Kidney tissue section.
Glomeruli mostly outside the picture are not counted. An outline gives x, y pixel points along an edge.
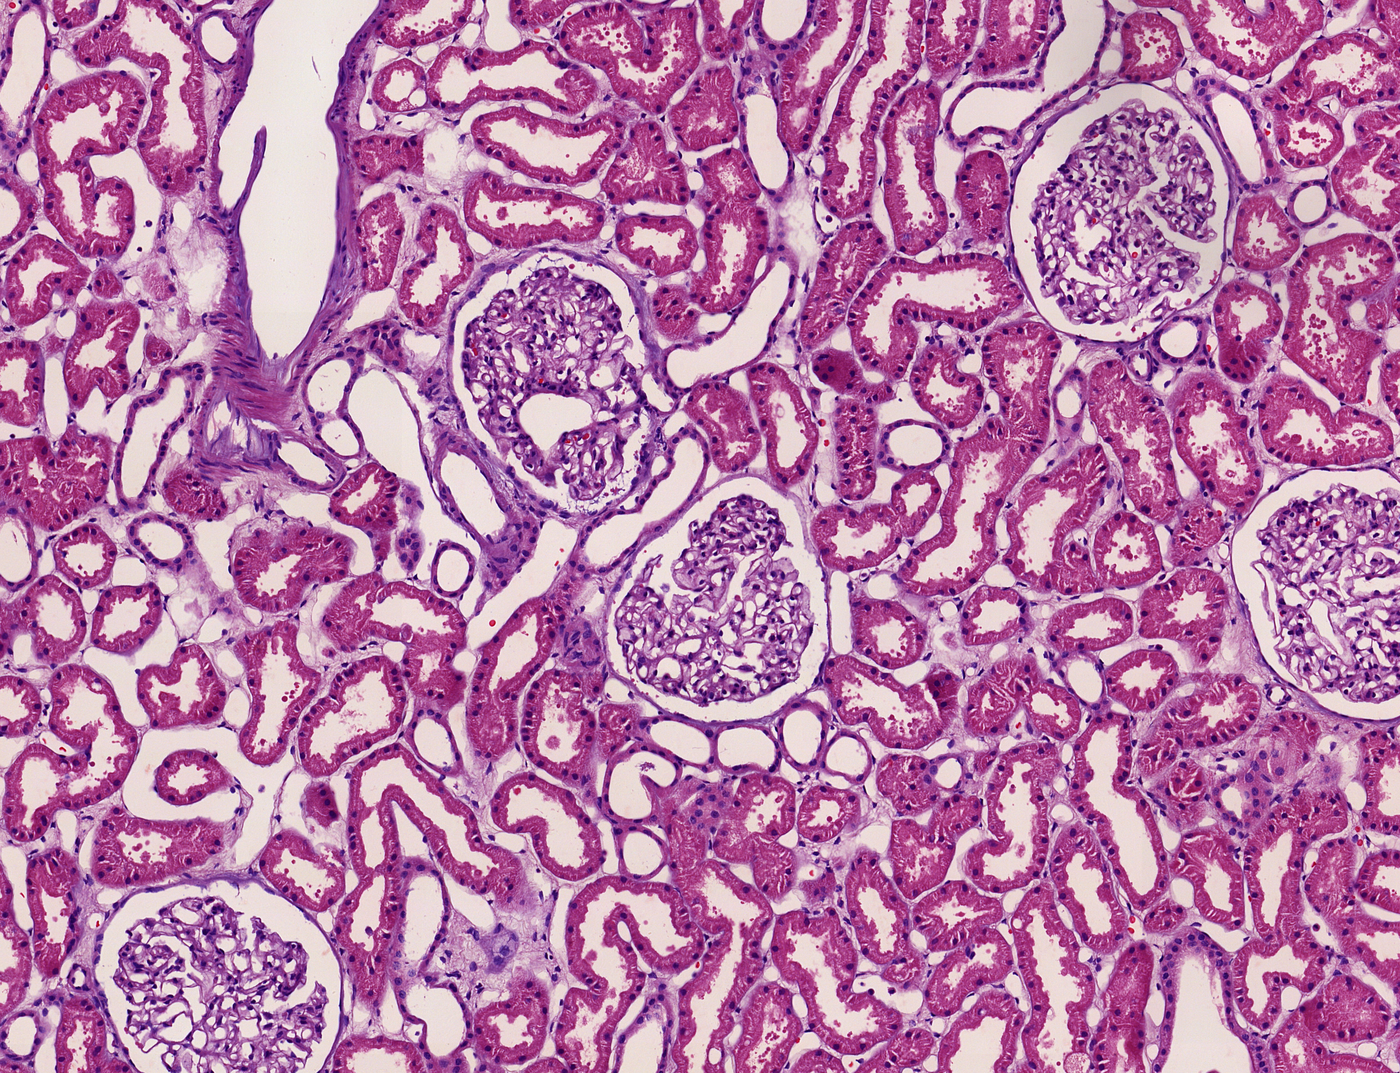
Normal glomerulus: (95, 944) (86, 1015) (120, 1072) (342, 1064) (359, 1004) (351, 936) (303, 892) (242, 871) (191, 872) (130, 893) (cut by the edge)
Normal glomerulus: (547, 242) (488, 259) (459, 295) (439, 356) (444, 402) (512, 489) (563, 517) (611, 509) (655, 478) (676, 428) (674, 380) (603, 247)
Normal glomerulus: (781, 470) (723, 481) (683, 510) (608, 598) (601, 653) (636, 696) (680, 722) (738, 722) (786, 703) (827, 666) (836, 599) (825, 518)
Normal glomerulus: (1169, 87) (1109, 82) (1041, 121) (1020, 150) (1003, 205) (1003, 261) (1020, 301) (1046, 329) (1099, 343) (1148, 333) (1213, 285) (1236, 253) (1239, 168) (1226, 138)
Normal glomerulus: (1363, 455) (1310, 469) (1249, 505) (1224, 550) (1224, 605) (1247, 652) (1284, 694) (1329, 720) (1384, 726) (1399, 720) (1399, 469) (cut by the edge)
5 glomeruli, none sclerosed.